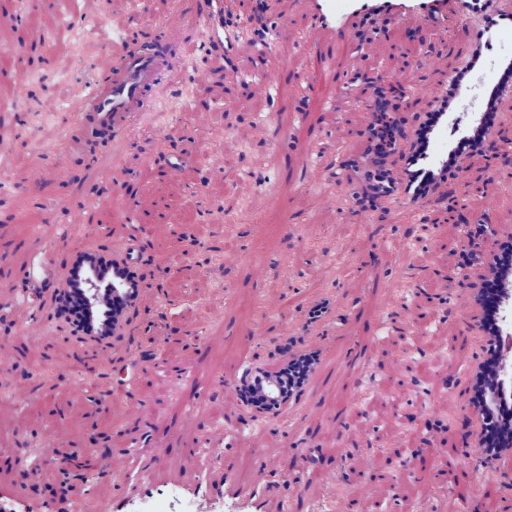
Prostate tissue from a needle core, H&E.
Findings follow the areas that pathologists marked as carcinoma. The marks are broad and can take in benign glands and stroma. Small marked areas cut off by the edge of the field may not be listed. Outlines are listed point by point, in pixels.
No carcinoma. Benign prostate.